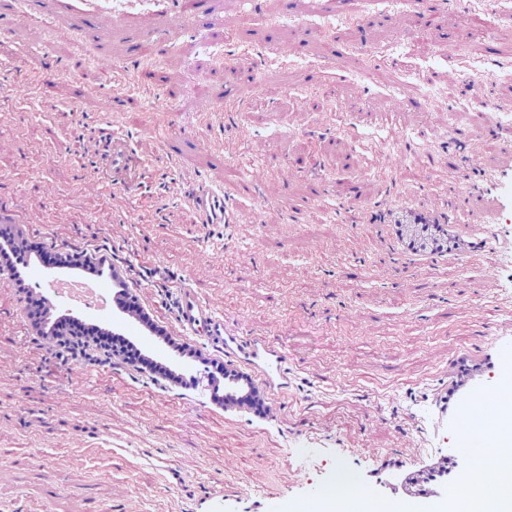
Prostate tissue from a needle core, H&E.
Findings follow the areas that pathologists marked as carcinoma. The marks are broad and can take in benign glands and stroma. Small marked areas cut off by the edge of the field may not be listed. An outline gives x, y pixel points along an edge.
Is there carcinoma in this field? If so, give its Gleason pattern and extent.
Benign prostatic tissue; no carcinoma.